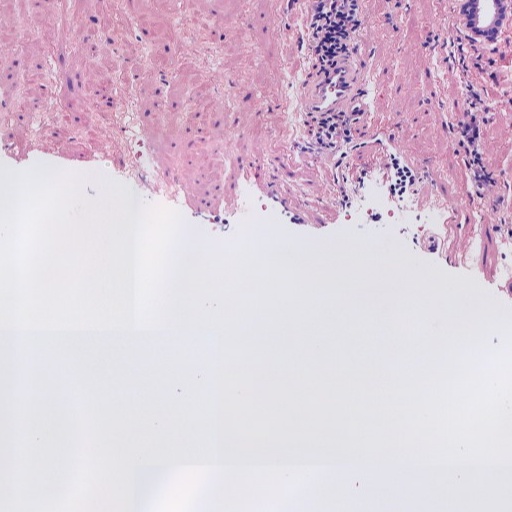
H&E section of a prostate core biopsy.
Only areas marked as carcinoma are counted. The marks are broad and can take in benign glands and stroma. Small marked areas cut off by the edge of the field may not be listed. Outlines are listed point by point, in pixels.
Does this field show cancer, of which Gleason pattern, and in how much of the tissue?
No carcinoma. Benign prostate.